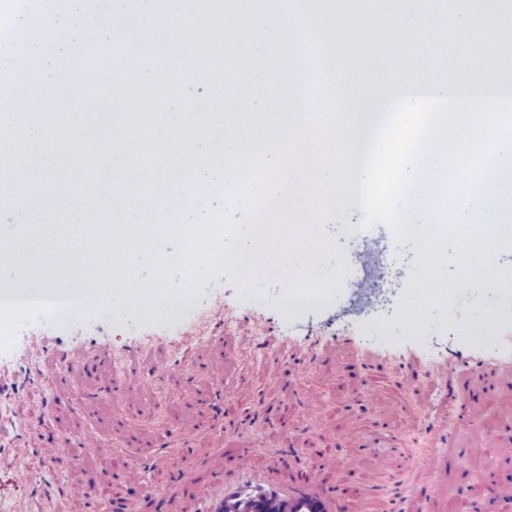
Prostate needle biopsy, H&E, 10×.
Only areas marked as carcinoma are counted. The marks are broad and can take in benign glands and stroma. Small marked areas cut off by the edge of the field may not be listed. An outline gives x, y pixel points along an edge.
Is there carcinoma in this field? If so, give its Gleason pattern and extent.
No carcinoma. Benign prostate.